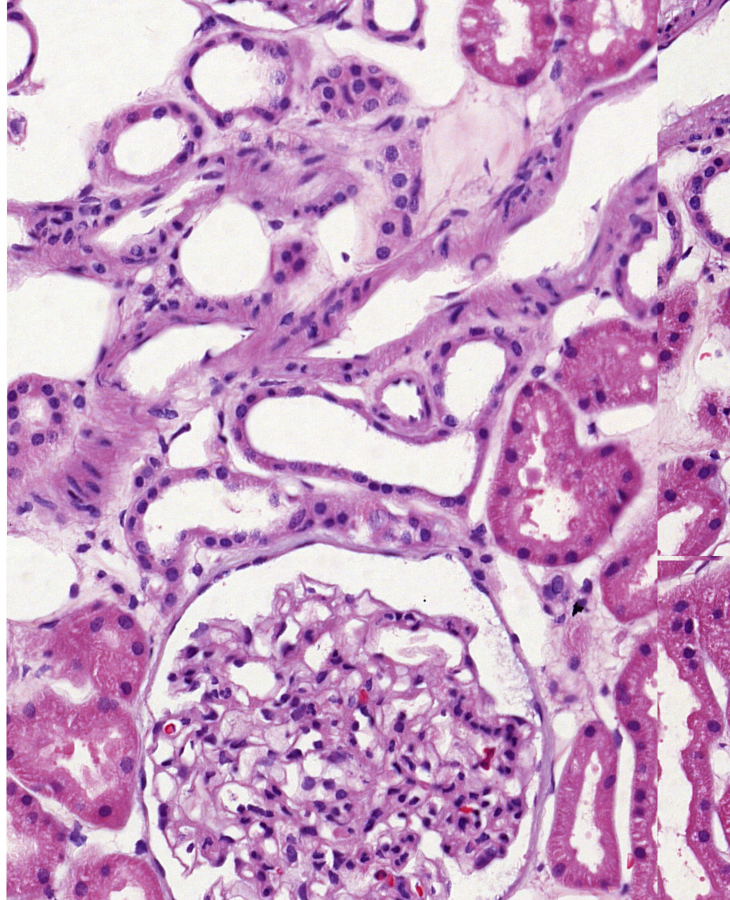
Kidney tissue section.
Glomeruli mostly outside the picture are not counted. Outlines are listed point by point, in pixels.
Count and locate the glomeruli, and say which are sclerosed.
One non-sclerosed glomerulus.
Non-sclerosed:
- 573,652 485,547 365,511 225,561 134,662 127,800 163,898 537,899 580,791 (cut by the edge)